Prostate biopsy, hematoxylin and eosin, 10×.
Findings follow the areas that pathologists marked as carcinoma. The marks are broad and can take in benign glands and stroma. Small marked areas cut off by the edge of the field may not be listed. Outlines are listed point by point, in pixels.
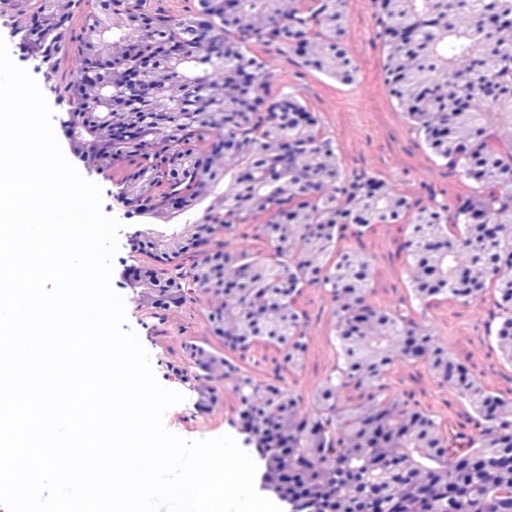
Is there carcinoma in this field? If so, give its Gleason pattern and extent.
Yes: prostatic adenocarcinoma, Gleason pattern 4.
Pattern 4 in about 10% of the tissue.
Pattern 4:
362,0 382,42 394,121 460,192 511,211 511,0